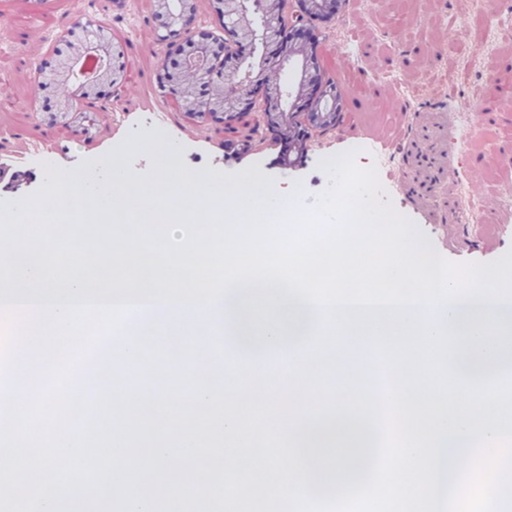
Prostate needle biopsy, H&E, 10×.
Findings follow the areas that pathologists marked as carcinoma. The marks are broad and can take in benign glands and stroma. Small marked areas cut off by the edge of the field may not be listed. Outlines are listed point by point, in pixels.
Adenocarcinoma, Gleason pattern 3 in about 45% of the tissue.
Pattern 3:
(0, 0) (54, 20) (25, 91) (0, 102) (0, 121) (24, 121) (47, 141) (89, 142) (116, 126) (134, 97) (130, 63) (152, 44) (159, 104) (174, 130) (235, 133) (262, 98) (273, 130) (296, 150) (339, 139) (356, 121) (359, 90) (329, 71) (321, 39) (343, 0)